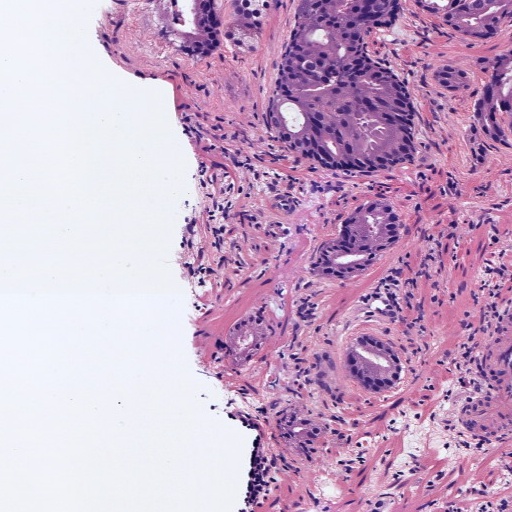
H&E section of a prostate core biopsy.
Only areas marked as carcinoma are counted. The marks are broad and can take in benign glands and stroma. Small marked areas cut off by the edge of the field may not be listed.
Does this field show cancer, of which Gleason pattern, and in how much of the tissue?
Yes: adenocarcinoma, Gleason pattern 4.
Pattern 4 in about 15% of the tissue.
Cribriform pattern: absent.